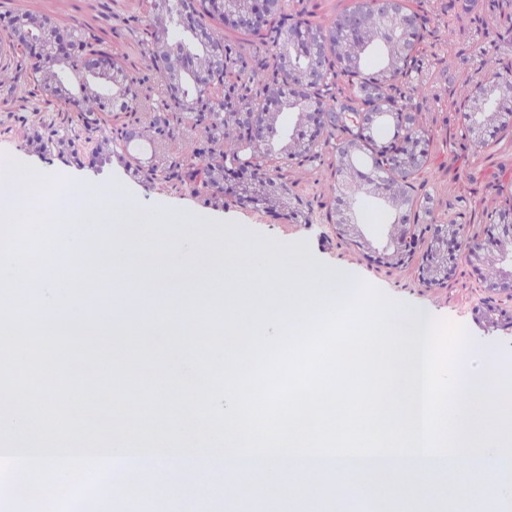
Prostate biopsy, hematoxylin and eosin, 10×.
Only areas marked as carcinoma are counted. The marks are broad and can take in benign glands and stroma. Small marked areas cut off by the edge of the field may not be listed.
Adenocarcinoma, Gleason pattern 4 in nearly all of the tissue.
No cribriform glands.